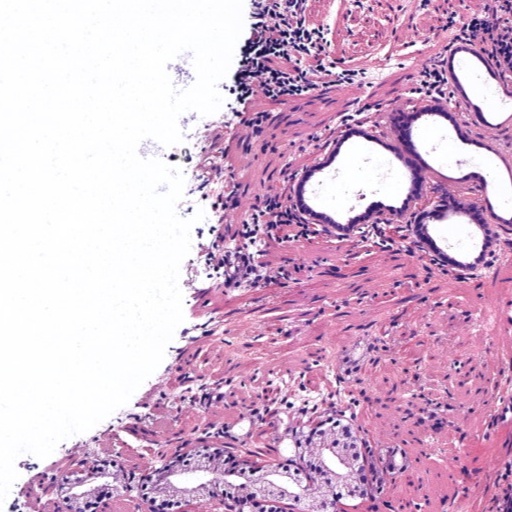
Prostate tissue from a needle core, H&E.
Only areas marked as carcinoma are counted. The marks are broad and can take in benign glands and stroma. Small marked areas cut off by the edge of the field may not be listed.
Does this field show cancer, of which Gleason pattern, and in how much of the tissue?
Yes: prostatic adenocarcinoma, Gleason pattern 4.
Pattern 4 in about 15% of the tissue.
No cribriform glands.